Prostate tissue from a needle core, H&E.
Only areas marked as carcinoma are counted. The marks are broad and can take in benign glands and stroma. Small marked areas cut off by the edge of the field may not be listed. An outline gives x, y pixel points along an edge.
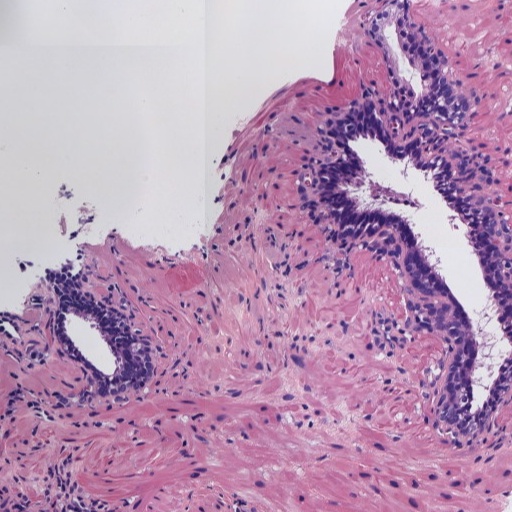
No carcinoma. Benign prostate.